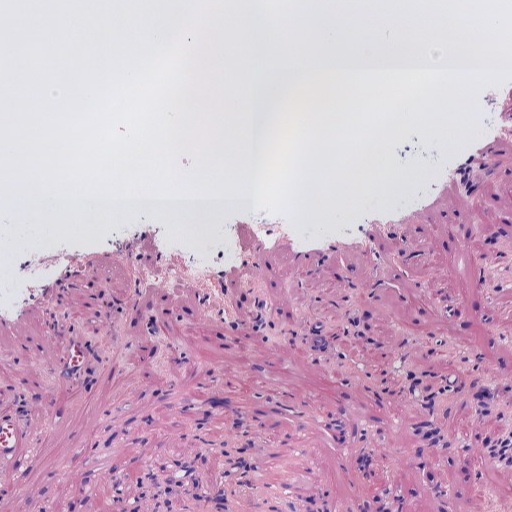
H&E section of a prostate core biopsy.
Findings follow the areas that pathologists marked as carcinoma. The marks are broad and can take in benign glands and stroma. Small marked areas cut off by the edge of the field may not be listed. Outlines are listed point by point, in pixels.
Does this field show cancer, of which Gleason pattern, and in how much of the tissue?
Benign prostatic tissue; no carcinoma.